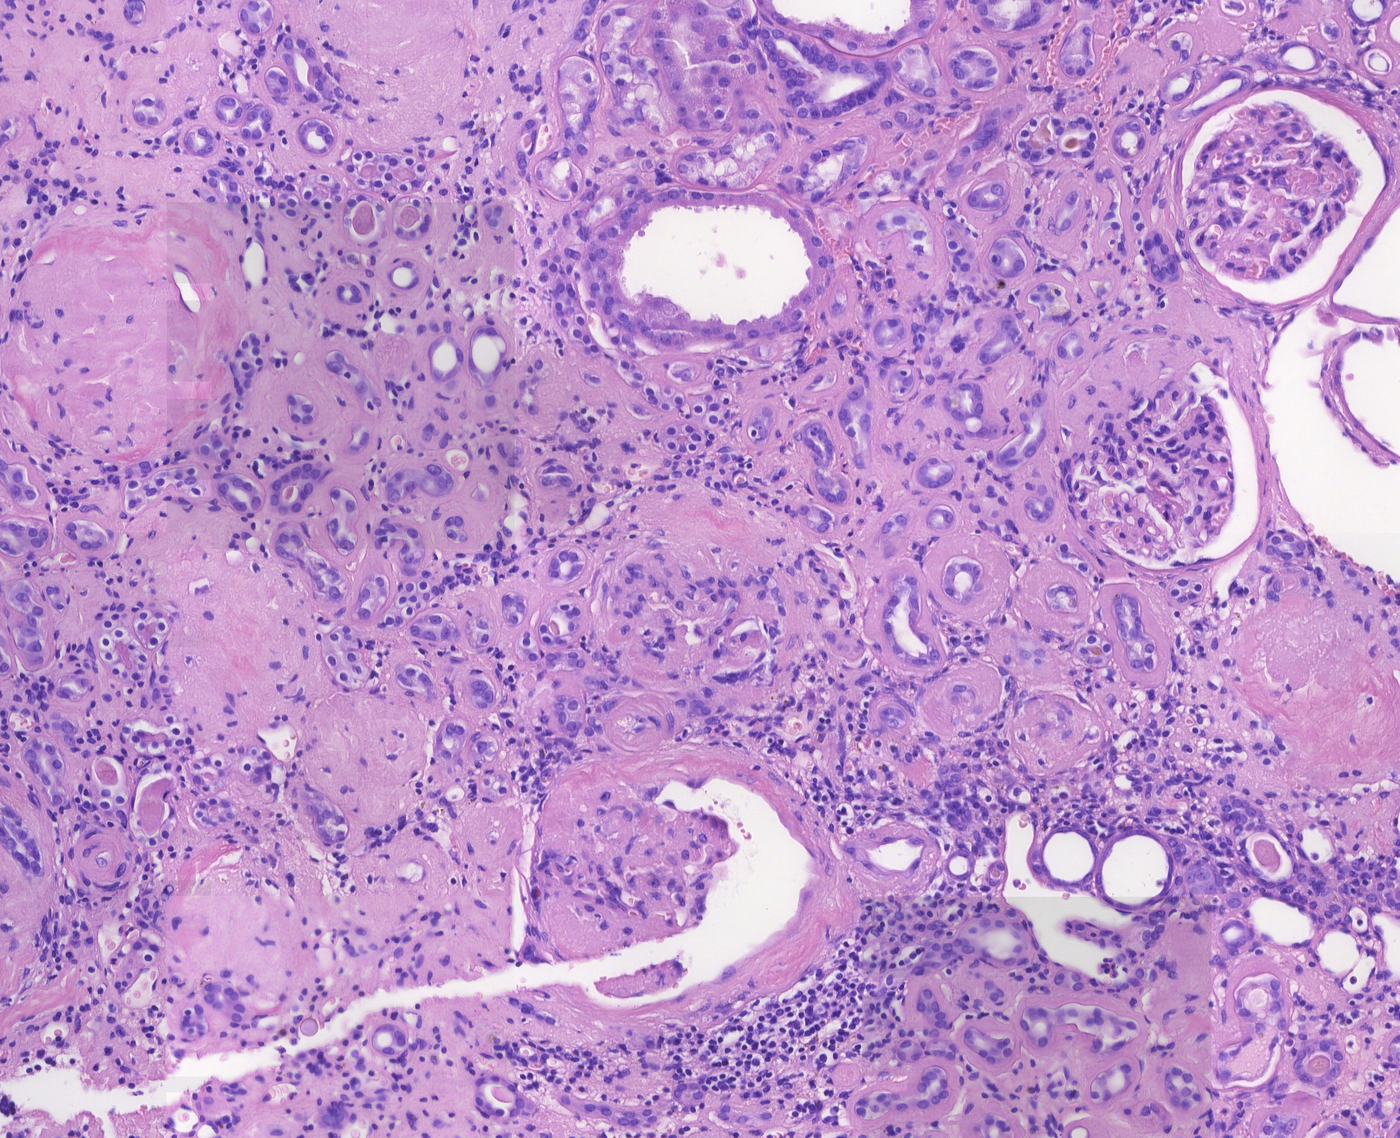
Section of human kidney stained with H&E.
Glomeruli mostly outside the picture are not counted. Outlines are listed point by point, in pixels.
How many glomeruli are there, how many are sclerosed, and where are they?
5 glomeruli: 2 normal and 3 sclerosed.
Normal:
- 1182,342 1129,344 1089,373 1066,416 1057,464 1068,518 1152,574 1200,568 1246,547 1270,502 1269,451 1250,404 1217,363
- 1243,87 1200,109 1169,151 1163,201 1173,251 1208,292 1251,310 1299,306 1342,276 1394,187 1393,136 1355,100 1312,87
Sclerosed:
- 209,218 82,226 47,238 12,268 5,383 30,429 118,458 176,438 223,394 243,336 242,281
- 227,845 178,900 176,970 241,1002 303,970 308,901
- 1236,637 1236,680 1277,743 1309,770 1348,780 1399,764 1399,661 1341,612 1299,605 1264,612 (cut by the edge)